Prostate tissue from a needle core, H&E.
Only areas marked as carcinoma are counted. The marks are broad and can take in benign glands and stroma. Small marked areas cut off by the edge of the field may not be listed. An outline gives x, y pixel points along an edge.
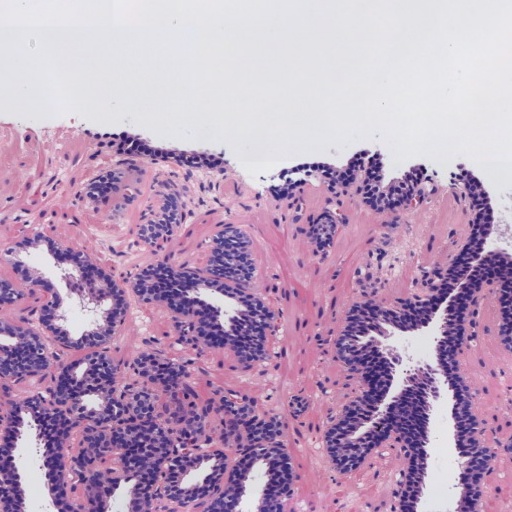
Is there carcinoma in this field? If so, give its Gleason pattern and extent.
Benign prostatic tissue; no carcinoma.